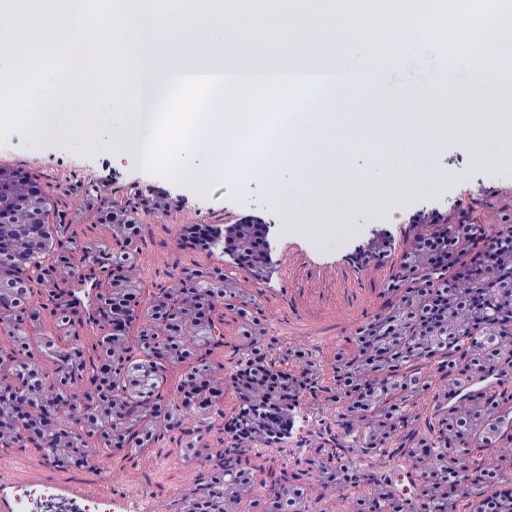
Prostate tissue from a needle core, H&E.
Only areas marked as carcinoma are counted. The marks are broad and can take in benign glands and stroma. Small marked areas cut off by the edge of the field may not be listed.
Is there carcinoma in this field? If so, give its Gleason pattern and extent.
Yes: adenocarcinoma of the prostate, Gleason pattern 5.
Pattern 5 in nearly all of the tissue.